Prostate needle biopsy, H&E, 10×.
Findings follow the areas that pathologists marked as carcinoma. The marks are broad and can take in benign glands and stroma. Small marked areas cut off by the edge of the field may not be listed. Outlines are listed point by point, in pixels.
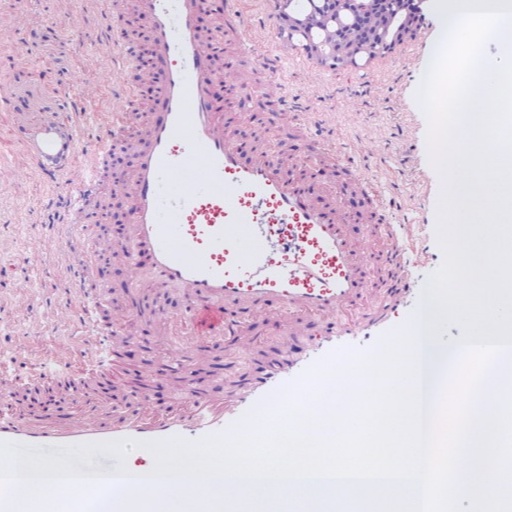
Adenocarcinoma of the prostate, Gleason pattern 4 in about 5% of the tissue.
Pattern 4:
271,18 271,35 316,78 363,73 421,28 415,0 304,0 303,13 294,12 295,0 284,0